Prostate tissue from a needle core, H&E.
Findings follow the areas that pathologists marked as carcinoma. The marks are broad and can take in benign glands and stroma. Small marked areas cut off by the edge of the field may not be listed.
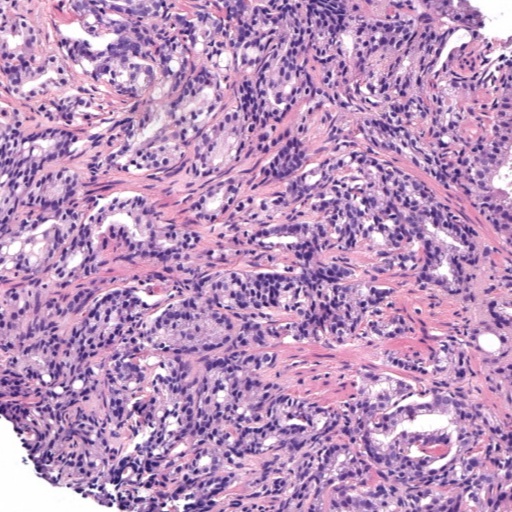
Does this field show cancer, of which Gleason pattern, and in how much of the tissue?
Yes: prostatic adenocarcinoma, Gleason pattern 4.
Pattern 4 in about 65% of the tissue.